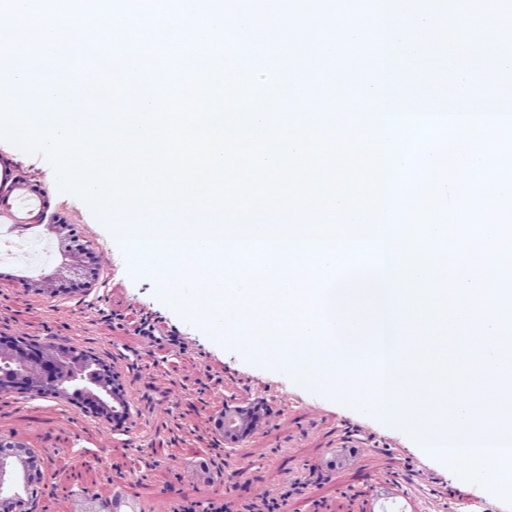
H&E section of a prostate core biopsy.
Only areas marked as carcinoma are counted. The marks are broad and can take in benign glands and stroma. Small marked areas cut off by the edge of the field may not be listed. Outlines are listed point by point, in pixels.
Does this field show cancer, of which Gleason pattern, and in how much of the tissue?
Yes: adenocarcinoma of the prostate, Gleason pattern 3.
Pattern 3 in under 5% of the tissue.
Pattern 3:
0,441 0,511 64,511 52,492 39,456 24,443